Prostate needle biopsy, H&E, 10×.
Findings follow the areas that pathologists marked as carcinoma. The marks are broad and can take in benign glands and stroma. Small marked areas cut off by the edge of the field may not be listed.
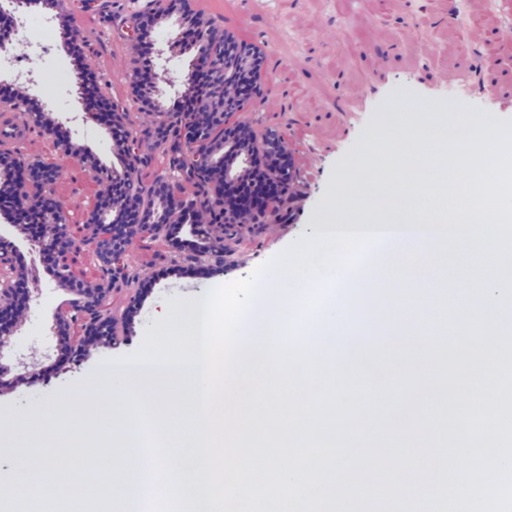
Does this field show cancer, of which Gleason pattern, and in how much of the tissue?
Benign prostatic tissue; no carcinoma.